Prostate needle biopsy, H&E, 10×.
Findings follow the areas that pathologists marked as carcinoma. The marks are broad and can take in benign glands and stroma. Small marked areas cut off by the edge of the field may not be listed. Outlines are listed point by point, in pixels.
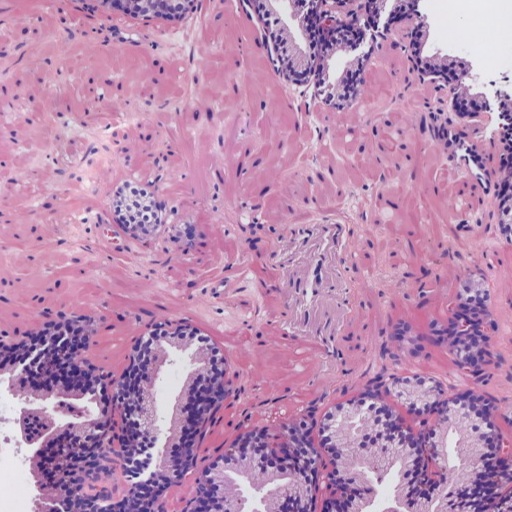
Benign prostatic tissue; no carcinoma.